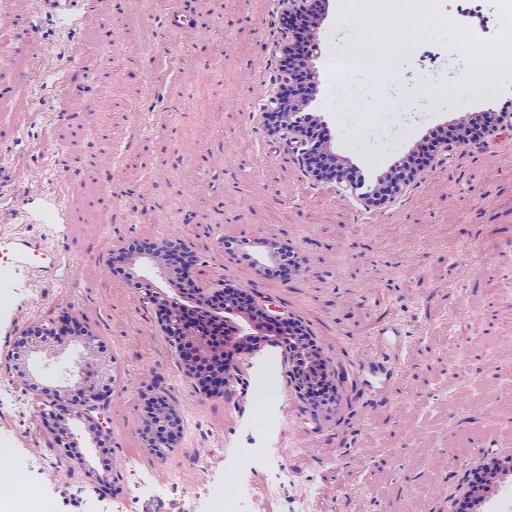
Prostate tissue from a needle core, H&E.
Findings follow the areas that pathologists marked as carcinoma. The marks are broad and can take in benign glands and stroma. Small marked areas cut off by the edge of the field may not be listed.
No carcinoma. Benign prostate.